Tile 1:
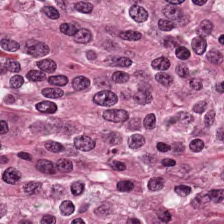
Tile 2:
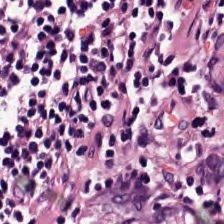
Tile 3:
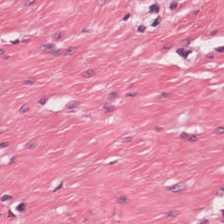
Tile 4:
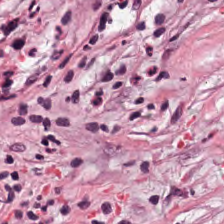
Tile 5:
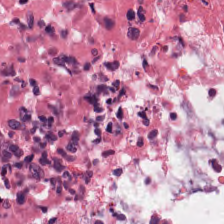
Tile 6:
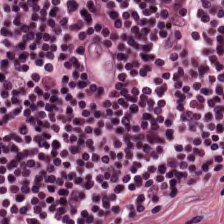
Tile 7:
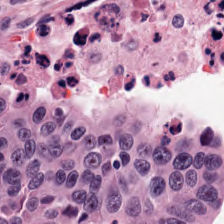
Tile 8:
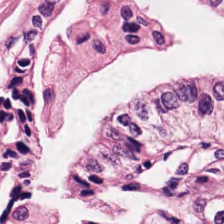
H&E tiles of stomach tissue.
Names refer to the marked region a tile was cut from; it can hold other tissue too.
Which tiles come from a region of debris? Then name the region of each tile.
Tile 5.
Tile 1: tumor epithelium.
Tile 2: lymphocyte aggregate.
Tile 3: muscle.
Tile 4: stroma.
Tile 5: debris.
Tile 6: lymphocyte aggregate.
Tile 7: tumor epithelium.
Tile 8: tumor epithelium.